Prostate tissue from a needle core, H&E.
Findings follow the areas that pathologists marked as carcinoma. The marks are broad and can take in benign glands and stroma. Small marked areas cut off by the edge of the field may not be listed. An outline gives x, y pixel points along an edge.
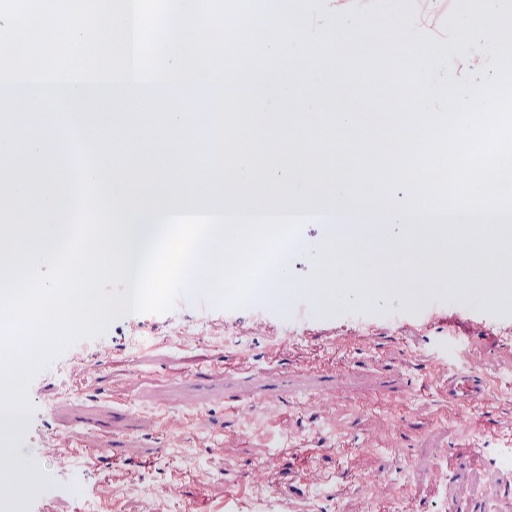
No carcinoma. Benign prostate.